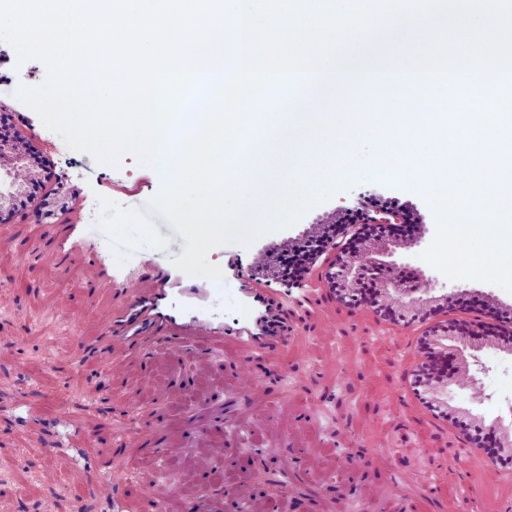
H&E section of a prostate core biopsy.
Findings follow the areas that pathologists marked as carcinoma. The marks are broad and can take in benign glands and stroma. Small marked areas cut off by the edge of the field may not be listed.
Benign prostatic tissue; no carcinoma.